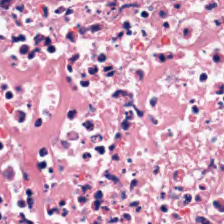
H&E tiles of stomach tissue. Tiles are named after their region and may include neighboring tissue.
Debris.
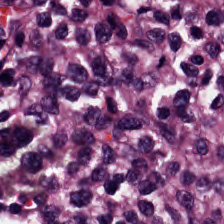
Tumor epithelium.
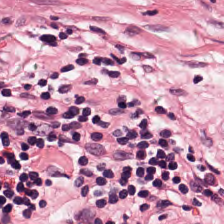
Lymphocyte aggregate.
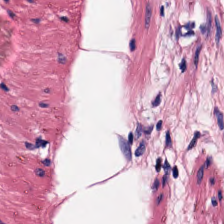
Muscle.